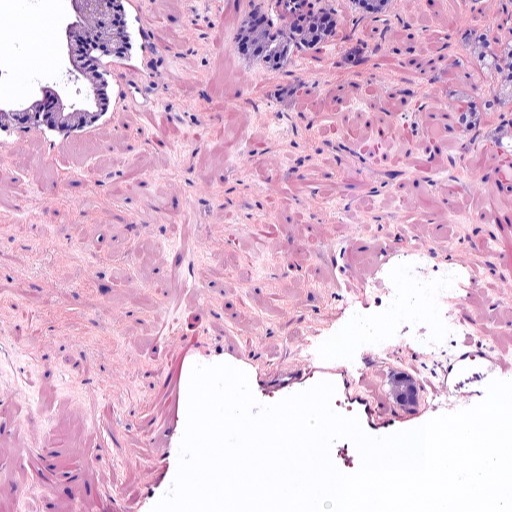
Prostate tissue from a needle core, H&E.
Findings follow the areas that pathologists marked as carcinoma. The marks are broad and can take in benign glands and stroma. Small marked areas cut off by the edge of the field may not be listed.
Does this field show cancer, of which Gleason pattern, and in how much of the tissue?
Yes: adenocarcinoma of the prostate, Gleason pattern 4.
Pattern 4 in under 5% of the tissue.
Cribriform pattern: absent.